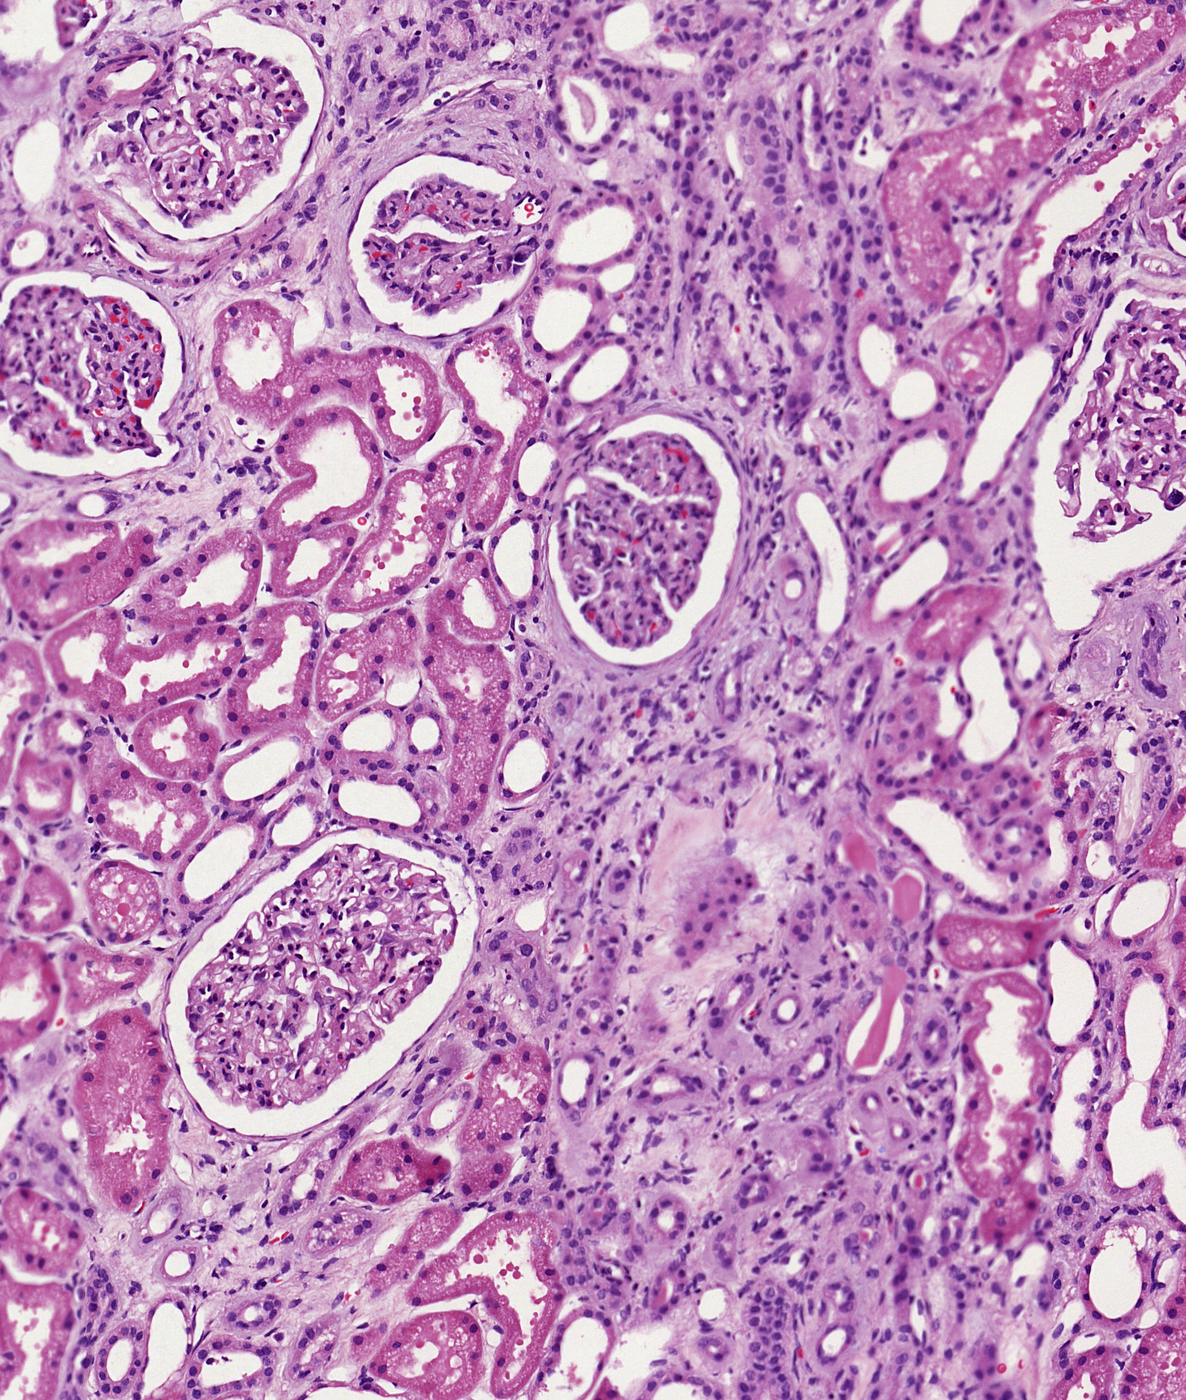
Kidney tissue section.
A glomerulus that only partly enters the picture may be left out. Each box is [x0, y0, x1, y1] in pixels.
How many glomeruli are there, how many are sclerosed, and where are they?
6 glomeruli, none sclerotic.
Non-sclerosed:
- [0, 259, 198, 492] (cut by the edge)
- [69, 3, 334, 243]
- [155, 826, 492, 1152]
- [348, 145, 554, 347]
- [543, 412, 749, 675]
- [1021, 285, 1185, 646] (cut by the edge)